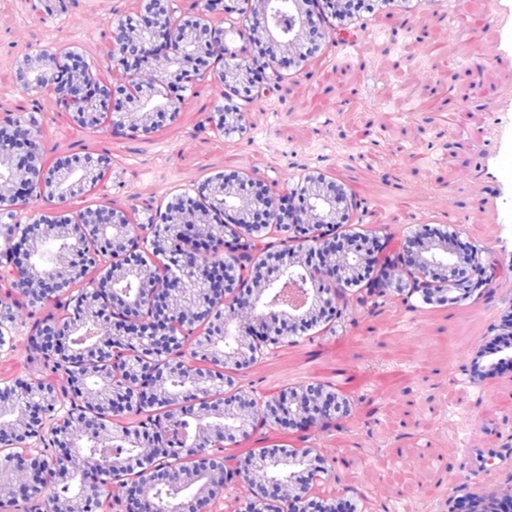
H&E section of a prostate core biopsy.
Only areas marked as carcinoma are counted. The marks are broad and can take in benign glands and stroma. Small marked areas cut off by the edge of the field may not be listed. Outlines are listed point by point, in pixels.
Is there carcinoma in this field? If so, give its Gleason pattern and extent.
Yes: prostatic adenocarcinoma, Gleason pattern 3.
Pattern 3 in about 70% of the tissue.
Pattern 3:
10,43 0,511 383,511 331,469 331,442 374,420 360,386 248,378 370,316 475,325 510,287 508,241 459,209 369,228 360,175 272,167 260,119 356,32 477,0 101,0